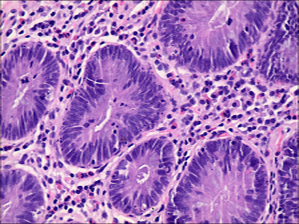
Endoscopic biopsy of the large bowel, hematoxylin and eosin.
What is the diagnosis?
Low-grade intraepithelial neoplasia.